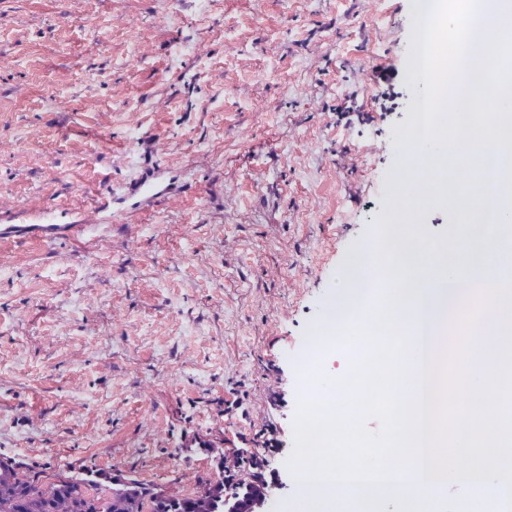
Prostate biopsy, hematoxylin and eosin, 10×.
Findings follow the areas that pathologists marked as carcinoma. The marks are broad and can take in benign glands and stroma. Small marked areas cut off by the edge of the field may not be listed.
Adenocarcinoma of the prostate, Gleason pattern 4 in under 5% of the tissue.
No cribriform glands.